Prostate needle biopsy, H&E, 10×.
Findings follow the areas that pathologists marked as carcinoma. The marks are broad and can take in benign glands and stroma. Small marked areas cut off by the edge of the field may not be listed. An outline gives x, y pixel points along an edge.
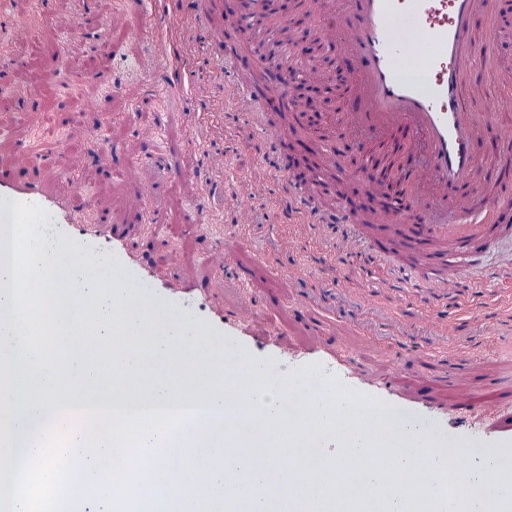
Benign prostatic tissue; no carcinoma.